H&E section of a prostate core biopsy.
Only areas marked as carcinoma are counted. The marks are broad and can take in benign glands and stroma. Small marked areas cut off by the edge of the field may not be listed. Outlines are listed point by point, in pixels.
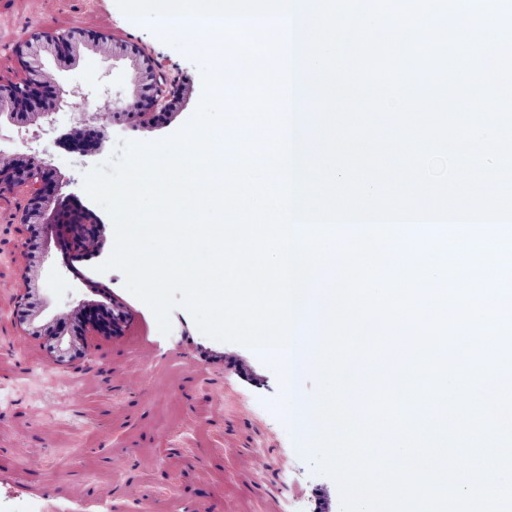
No carcinoma. Benign prostate.